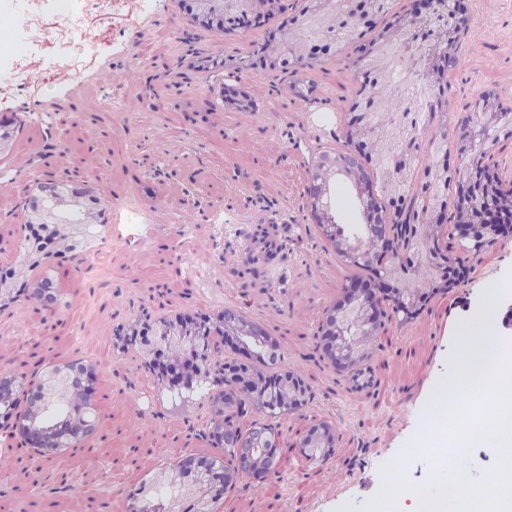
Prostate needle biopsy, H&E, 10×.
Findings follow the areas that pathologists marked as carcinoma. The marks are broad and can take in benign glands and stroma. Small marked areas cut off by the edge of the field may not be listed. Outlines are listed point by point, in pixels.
Diagnosis: prostatic adenocarcinoma
Gleason pattern 3: about 60% of the tissue
Pattern 3:
82,186 35,193 10,233 0,223 0,449 43,462 77,460 94,445 103,419 101,388 82,348 61,343 24,351 11,342 54,290 82,282 108,246 102,208
46,103 18,119 0,123 0,213 4,211 12,188 18,185 28,170 32,152 38,142 44,151 46,129 49,128
462,0 169,0 174,29 228,51 211,85 222,119 240,133 267,120 285,129 296,208 334,287 296,322 248,296 128,319 128,400 145,420 178,420 90,511 219,511 261,488 287,449 323,480 338,421 396,389 377,370 459,299 480,260 511,252 511,81 479,111 434,124